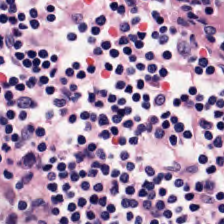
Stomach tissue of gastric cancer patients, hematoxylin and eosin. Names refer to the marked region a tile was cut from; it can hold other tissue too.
Tissue type: lymphocyte aggregate.
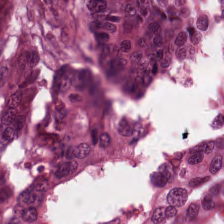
Tissue type: tumor epithelium.
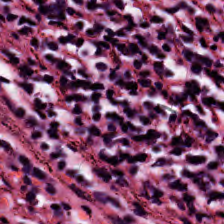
Tissue type: lymphocyte aggregate.
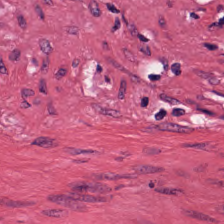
Tissue type: smooth muscle.